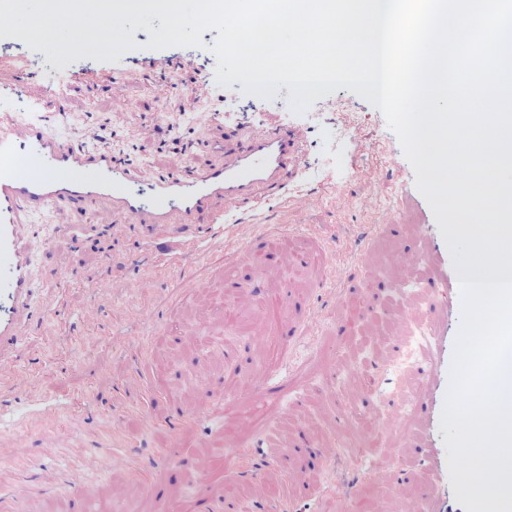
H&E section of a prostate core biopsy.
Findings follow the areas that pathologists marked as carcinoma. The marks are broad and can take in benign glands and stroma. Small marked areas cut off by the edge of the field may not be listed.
Benign prostatic tissue; no carcinoma.